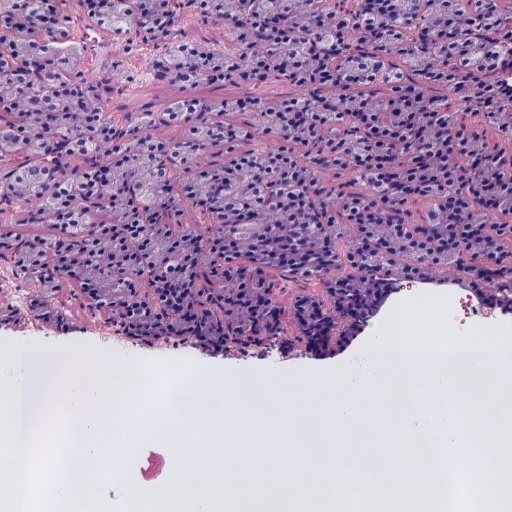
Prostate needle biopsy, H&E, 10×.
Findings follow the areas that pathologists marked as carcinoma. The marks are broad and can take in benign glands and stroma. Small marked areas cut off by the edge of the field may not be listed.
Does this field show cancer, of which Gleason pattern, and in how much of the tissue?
Yes: adenocarcinoma, Gleason pattern 5.
Pattern 5 in nearly all of the tissue.